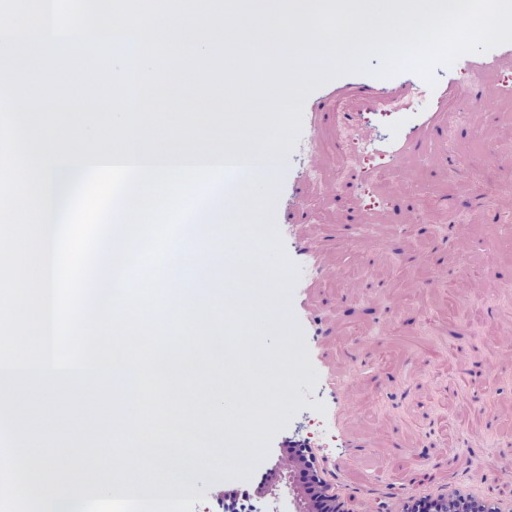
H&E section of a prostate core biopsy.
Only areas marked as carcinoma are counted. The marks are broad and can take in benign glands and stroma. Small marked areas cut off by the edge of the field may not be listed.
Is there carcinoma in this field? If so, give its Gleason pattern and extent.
No carcinoma. Benign prostate.